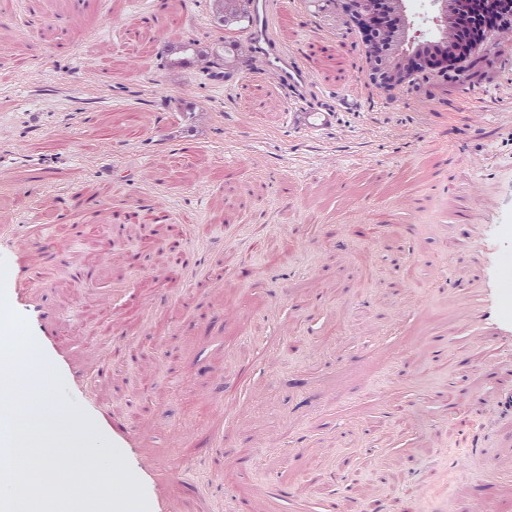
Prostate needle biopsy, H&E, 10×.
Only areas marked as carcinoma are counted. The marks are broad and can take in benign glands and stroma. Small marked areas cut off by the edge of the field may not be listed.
Diagnosis: prostatic adenocarcinoma
Gleason pattern 4: under 5% of the tissue
Cribriform pattern: absent.